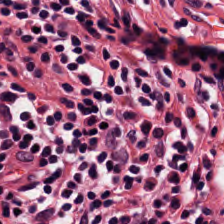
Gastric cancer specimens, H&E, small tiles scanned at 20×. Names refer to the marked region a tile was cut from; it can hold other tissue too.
Region of lymphocyte aggregate.
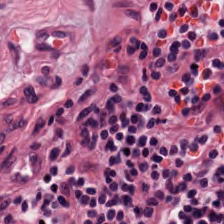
Region of lymphocyte aggregate.
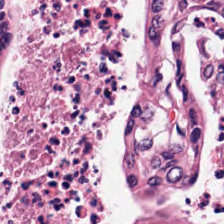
Region of debris.
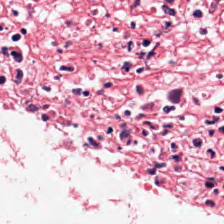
Region of debris.